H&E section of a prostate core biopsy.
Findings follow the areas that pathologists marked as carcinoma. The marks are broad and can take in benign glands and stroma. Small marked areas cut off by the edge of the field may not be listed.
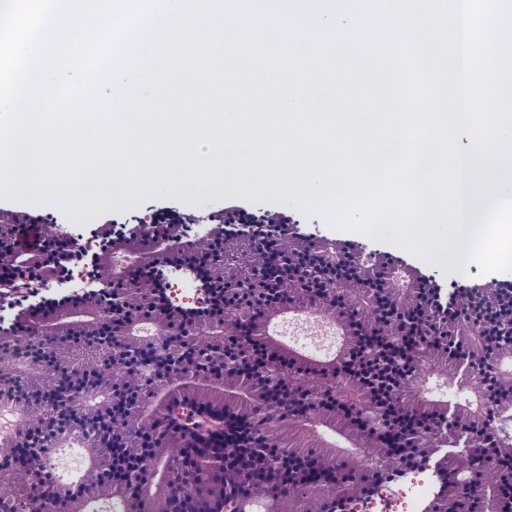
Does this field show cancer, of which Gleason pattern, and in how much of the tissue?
Yes: prostatic adenocarcinoma, Gleason pattern 4.
Pattern 4 in about 90% of the tissue.
Cribriform glands are present.